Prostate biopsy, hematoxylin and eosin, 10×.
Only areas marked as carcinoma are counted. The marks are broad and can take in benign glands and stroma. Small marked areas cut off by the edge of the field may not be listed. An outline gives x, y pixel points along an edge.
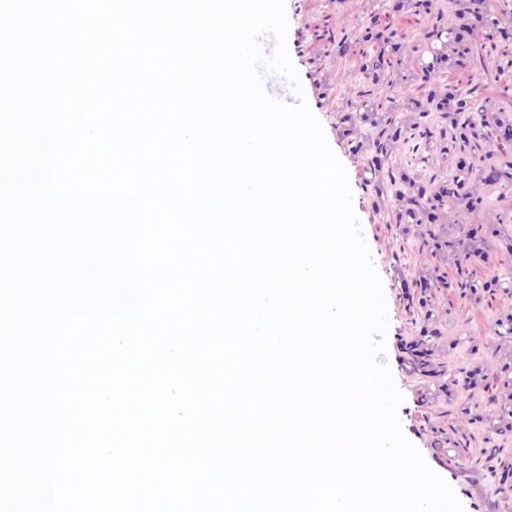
Prostatic adenocarcinoma, Gleason pattern 5 in nearly all of the tissue.
Pattern 5:
(359, 0) (335, 61) (391, 350) (467, 511) (511, 511) (511, 0)